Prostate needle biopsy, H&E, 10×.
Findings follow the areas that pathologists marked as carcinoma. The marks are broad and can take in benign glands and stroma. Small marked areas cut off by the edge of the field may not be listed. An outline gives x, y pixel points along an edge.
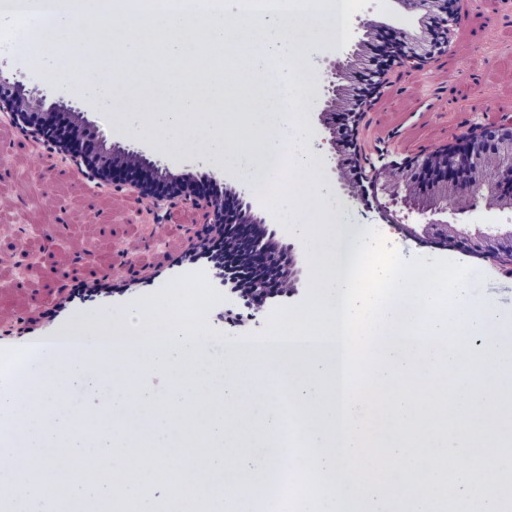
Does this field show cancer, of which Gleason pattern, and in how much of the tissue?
No carcinoma. Benign prostate.